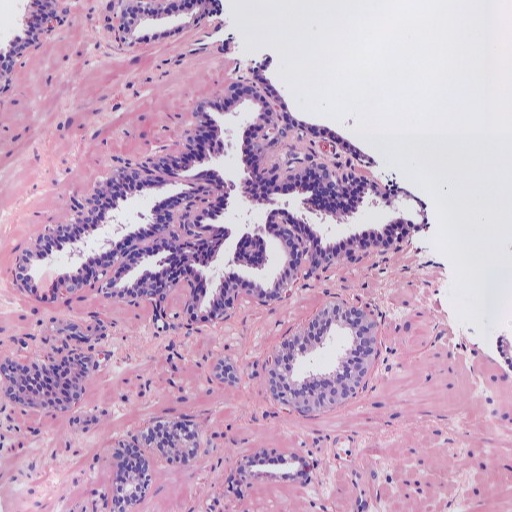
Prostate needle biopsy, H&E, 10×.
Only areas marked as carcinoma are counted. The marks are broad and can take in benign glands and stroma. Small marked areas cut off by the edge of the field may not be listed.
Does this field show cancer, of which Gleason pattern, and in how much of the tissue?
Benign prostatic tissue; no carcinoma.